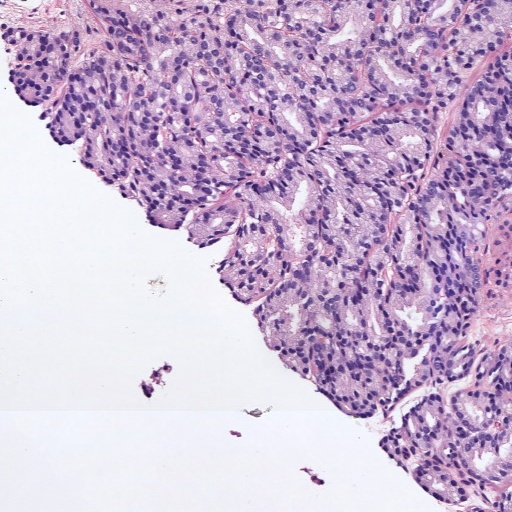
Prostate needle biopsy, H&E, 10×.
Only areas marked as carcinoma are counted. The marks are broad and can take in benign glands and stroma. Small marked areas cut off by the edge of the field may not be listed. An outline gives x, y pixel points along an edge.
Adenocarcinoma of the prostate, Gleason pattern 4 in nearly all of the tissue.
No cribriform glands.
Pattern 4:
9,0 143,221 217,249 264,342 444,511 511,511 511,0